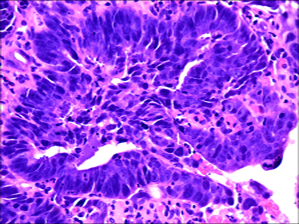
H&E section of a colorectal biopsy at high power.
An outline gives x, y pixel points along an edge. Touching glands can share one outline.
Tumor:
8,0 0,0 0,38 10,32 16,19
296,116 260,88 266,56 235,11 198,4 193,17 107,6 83,29 51,15 31,28 50,68 19,96 0,153 26,180 54,178 57,194 123,199 153,181 201,206 232,204 208,175 275,168
0,180 0,223 70,223 47,197 28,198 25,192 19,193 15,186
Diagnosis: adenocarcinoma.